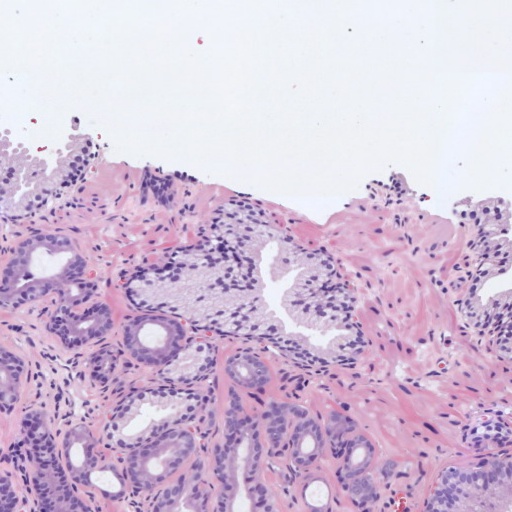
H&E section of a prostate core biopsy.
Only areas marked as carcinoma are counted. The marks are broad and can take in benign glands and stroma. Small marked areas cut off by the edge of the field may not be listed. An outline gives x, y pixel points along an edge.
Diagnosis: adenocarcinoma of the prostate
Gleason pattern 3: about 30% of the tissue
Pattern 3:
(393, 486) (376, 459) (375, 438) (335, 404) (304, 406) (275, 393) (278, 383) (258, 353) (238, 353) (211, 418) (143, 448) (136, 461) (97, 455) (80, 422) (31, 414) (0, 469) (0, 511) (236, 511) (237, 504) (246, 511) (279, 511) (285, 481) (309, 465) (332, 470) (341, 510) (373, 511) (391, 498)
(176, 328) (159, 319) (123, 325) (94, 295) (96, 283) (66, 240) (51, 236) (27, 240) (3, 276) (0, 265) (0, 427) (33, 395) (33, 381) (41, 369) (31, 351) (34, 340) (71, 361) (100, 353) (121, 374) (133, 365) (152, 373) (180, 353)
(511, 454) (486, 453) (456, 462) (421, 491) (412, 511) (511, 511)